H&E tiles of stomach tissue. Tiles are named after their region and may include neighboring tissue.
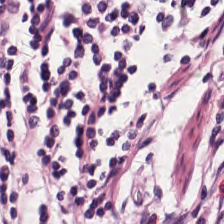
Region of lymphocyte aggregate.
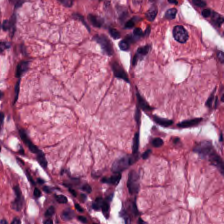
Region of normal gastric mucosa.
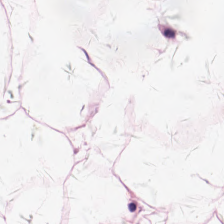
Region of adipose tissue.
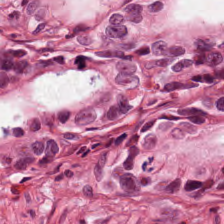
Region of tumor epithelium.
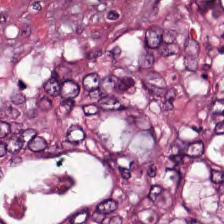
Region of tumor epithelium.
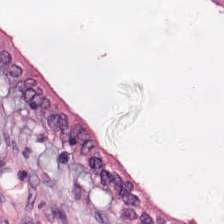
Region of normal gastric mucosa.